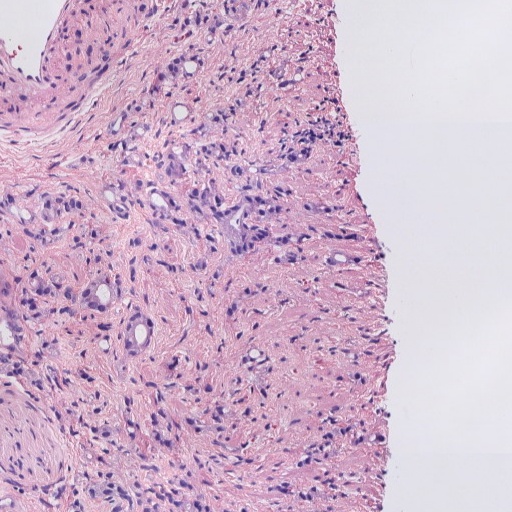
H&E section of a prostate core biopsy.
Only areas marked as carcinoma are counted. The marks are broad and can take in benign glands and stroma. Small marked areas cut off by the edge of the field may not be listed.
Diagnosis: adenocarcinoma of the prostate
Gleason pattern 5: about 65% of the tissue